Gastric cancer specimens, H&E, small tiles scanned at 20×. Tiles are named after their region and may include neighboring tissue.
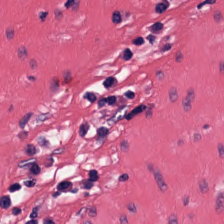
Smooth muscle.
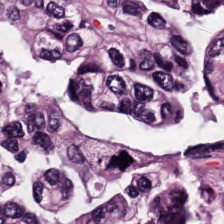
Tumor epithelium.